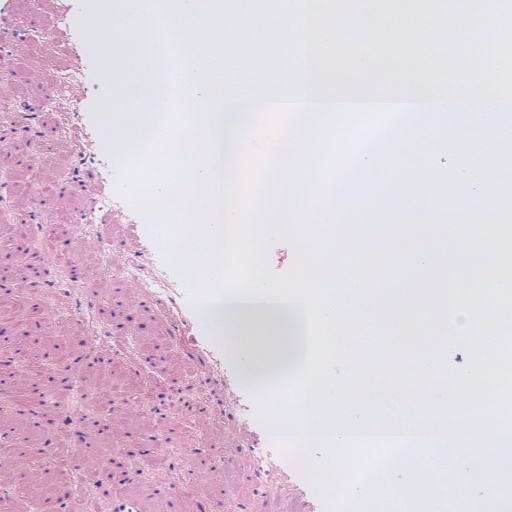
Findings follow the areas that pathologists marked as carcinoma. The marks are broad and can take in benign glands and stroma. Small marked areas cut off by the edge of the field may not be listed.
Prostate tissue from a needle core, H&E.
No carcinoma. Benign prostate.